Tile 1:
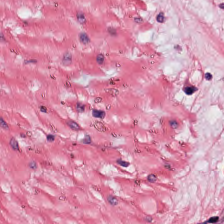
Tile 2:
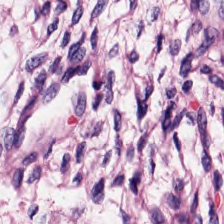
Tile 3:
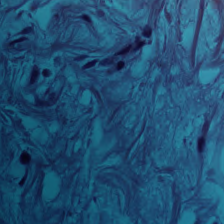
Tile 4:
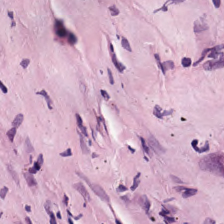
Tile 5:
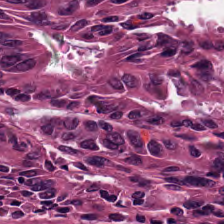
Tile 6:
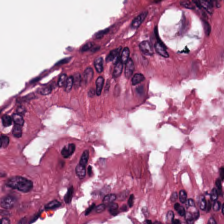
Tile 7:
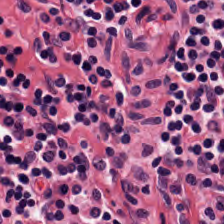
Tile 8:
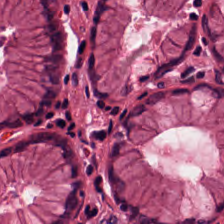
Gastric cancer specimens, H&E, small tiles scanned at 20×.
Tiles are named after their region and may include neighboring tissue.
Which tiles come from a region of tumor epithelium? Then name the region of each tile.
Tiles 5 and 6.
Tile 1: muscle.
Tile 2: stroma.
Tile 3: mucus.
Tile 4: stroma.
Tile 5: tumor epithelium.
Tile 6: tumor epithelium.
Tile 7: lymphocyte aggregate.
Tile 8: normal mucosa.